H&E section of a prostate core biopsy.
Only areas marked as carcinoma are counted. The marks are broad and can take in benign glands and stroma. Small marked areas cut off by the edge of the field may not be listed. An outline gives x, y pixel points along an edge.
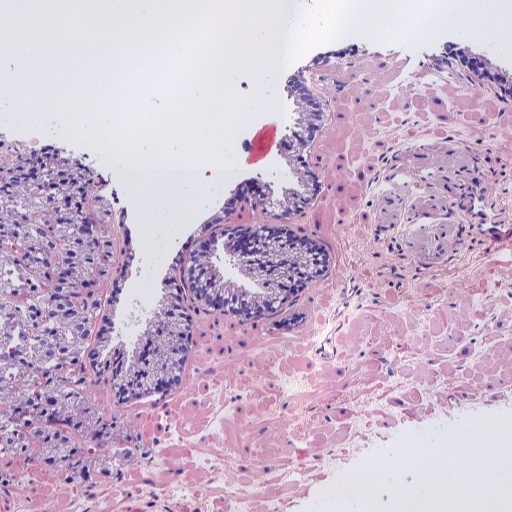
Diagnosis: adenocarcinoma
Gleason pattern 5: about 20% of the tissue
Pattern 5:
0,153 0,460 37,466 61,491 88,484 113,488 123,482 125,470 152,462 153,453 132,423 103,414 83,392 85,357 114,263 116,222 108,190 76,158 44,148